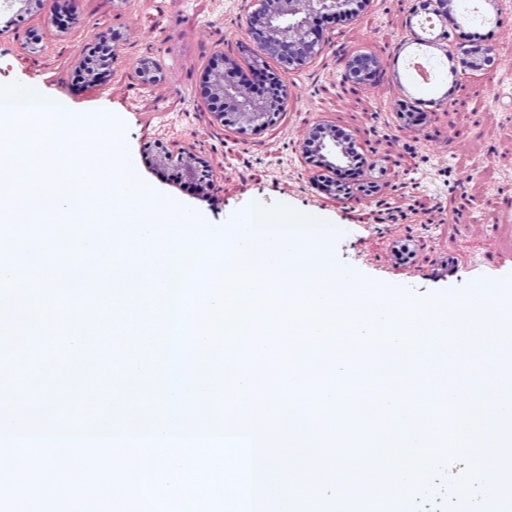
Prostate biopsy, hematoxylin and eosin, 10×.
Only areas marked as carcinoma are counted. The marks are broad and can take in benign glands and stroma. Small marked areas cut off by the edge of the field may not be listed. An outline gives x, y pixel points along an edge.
Adenocarcinoma, Gleason pattern 3 in about 30% of the tissue.
Pattern 3:
244,15 256,43 319,90 304,151 328,173 357,178 373,167 375,141 431,124 464,76 491,71 504,16 497,0 481,0 487,29 467,28 456,0 255,0